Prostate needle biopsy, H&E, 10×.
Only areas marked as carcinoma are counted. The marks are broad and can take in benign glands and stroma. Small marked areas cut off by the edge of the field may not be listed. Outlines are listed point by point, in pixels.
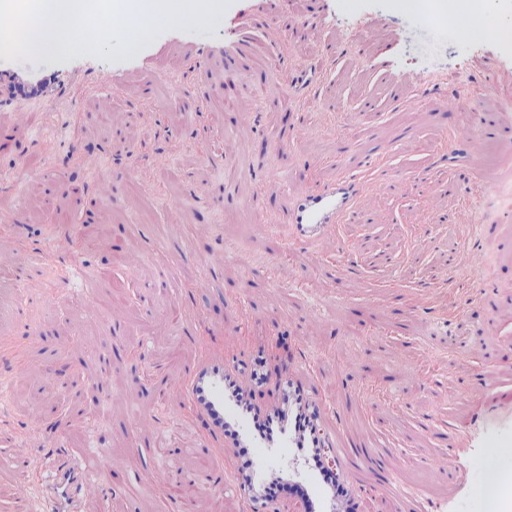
Benign prostatic tissue; no carcinoma.